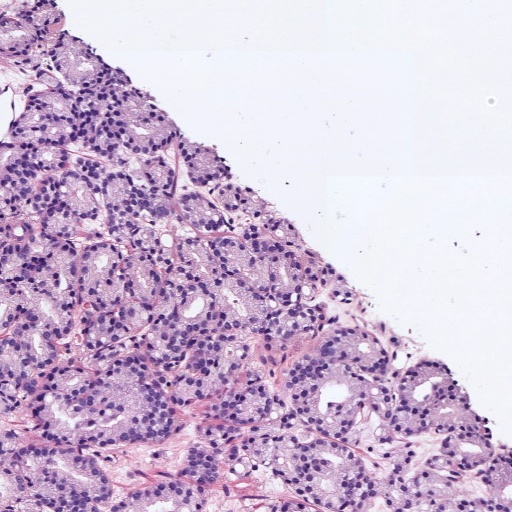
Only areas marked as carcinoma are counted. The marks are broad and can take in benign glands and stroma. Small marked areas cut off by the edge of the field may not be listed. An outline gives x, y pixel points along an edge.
Prostate tissue from a needle core, H&E.
Prostatic adenocarcinoma, Gleason pattern 4 in nearly all of the tissue.
Pattern 4:
0,0 0,511 511,511 511,440 61,0